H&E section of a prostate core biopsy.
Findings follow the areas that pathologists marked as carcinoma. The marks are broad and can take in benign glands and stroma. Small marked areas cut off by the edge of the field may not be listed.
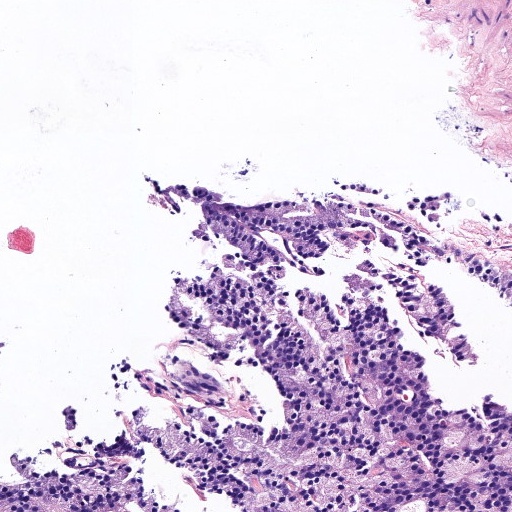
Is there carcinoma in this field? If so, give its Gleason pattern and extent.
Yes: adenocarcinoma of the prostate, Gleason pattern 4.
Pattern 4 in about 35% of the tissue.
There is a cribriform component.